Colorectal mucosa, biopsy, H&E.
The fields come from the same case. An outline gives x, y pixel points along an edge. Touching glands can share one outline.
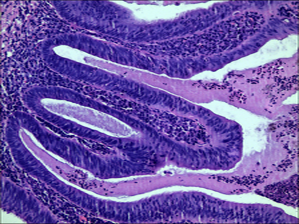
Glands in the picture above:
0,174 0,208 15,214 25,223 59,223 30,192
298,22 271,19 262,33 244,49 226,55 214,55 208,60 190,56 158,60 124,48 110,48 102,41 70,32 60,32 43,41 40,47 41,56 50,69 66,74 78,82 100,84 106,89 119,90 145,103 160,103 203,117 217,132 226,135 219,147 207,149 197,144 178,141 164,132 157,132 142,120 132,119 107,105 62,87 35,87 24,97 30,108 64,130 93,139 99,138 114,145 116,149 103,155 90,153 80,143 65,141 19,110 8,117 5,131 7,145 15,161 25,171 43,179 89,213 113,221 298,223 298,218 268,204 226,201 191,191 184,186 172,186 119,199 101,196 49,171 24,146 18,134 21,128 29,130 45,148 100,178 155,173 165,165 190,169 229,169 241,157 242,133 241,127 236,122 165,91 61,57 52,48 65,44 122,64 187,78 204,70 216,70 232,60 255,52 270,39 281,39 291,33 298,33
49,0 62,17 86,28 133,41 193,32 226,20 237,11 268,4 268,0 218,0 209,8 185,11 171,20 139,21 109,0
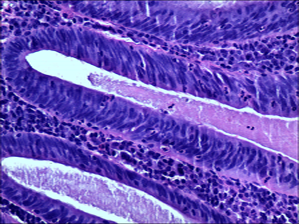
Glands in the picture above:
0,135 0,156 15,155 56,161 145,191 180,213 197,219 200,223 231,223 223,210 207,205 199,199 191,200 180,189 158,184 149,177 131,171 122,164 114,163 105,156 96,155 64,138 28,132 7,132
0,165 0,196 40,217 45,223 115,223 24,187 8,176
5,43 2,73 11,86 64,118 125,130 155,142 159,147 174,148 205,164 275,182 298,192 298,163 238,135 229,136 195,126 165,111 42,74 26,61 25,56 37,50 51,49 164,89 212,98 236,108 251,107 263,114 298,116 298,72 287,74 285,78 278,74 262,74 253,81 244,75 234,78 212,73 197,65 187,65 183,57 175,54 159,55 138,45 128,51 118,40 82,31 76,26 39,26 17,36 14,42
70,0 75,11 199,43 261,36 298,25 298,0
Impression: high-grade intraepithelial neoplasia.